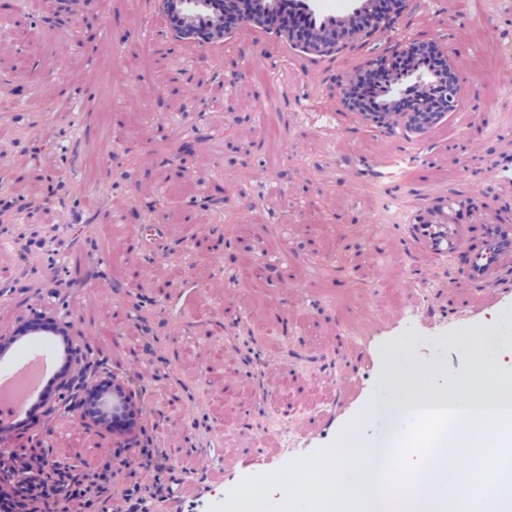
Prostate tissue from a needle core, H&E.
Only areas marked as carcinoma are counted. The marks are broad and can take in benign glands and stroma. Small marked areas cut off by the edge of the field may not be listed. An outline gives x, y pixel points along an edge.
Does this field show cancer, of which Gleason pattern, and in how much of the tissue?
Benign prostatic tissue; no carcinoma.